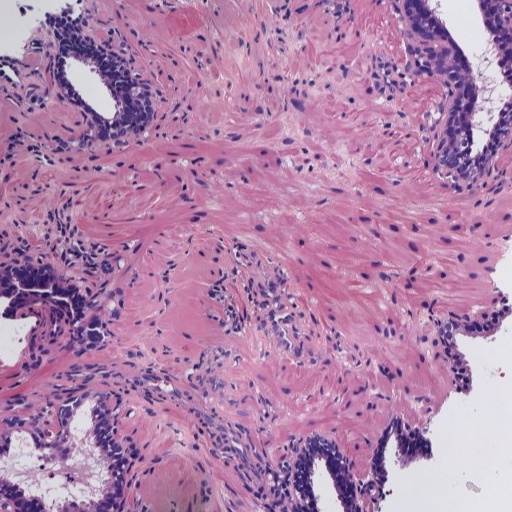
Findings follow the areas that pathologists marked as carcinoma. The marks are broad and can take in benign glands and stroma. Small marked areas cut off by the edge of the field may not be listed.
Prostate tissue from a needle core, H&E.
No carcinoma. Benign prostate.